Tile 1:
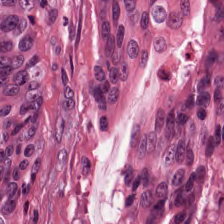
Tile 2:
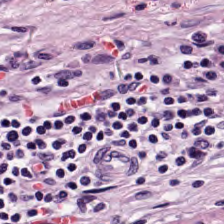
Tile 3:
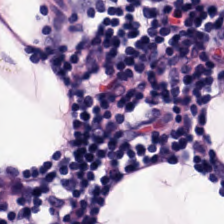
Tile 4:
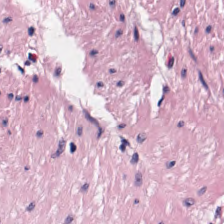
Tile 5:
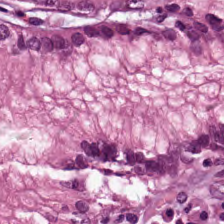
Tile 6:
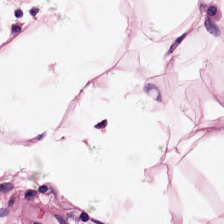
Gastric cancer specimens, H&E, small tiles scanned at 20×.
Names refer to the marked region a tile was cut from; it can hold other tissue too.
Tile 1: tumor epithelium.
Tile 2: lymphocyte aggregate.
Tile 3: lymphocyte aggregate.
Tile 4: muscle.
Tile 5: normal mucosa.
Tile 6: adipose tissue.